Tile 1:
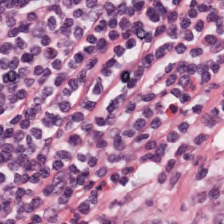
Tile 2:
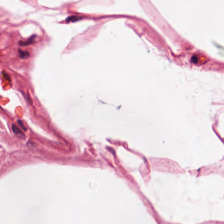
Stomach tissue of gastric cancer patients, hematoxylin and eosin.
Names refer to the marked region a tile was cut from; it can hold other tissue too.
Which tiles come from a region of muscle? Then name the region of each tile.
None of them.
Tile 1: lymphocyte aggregate.
Tile 2: adipose tissue.